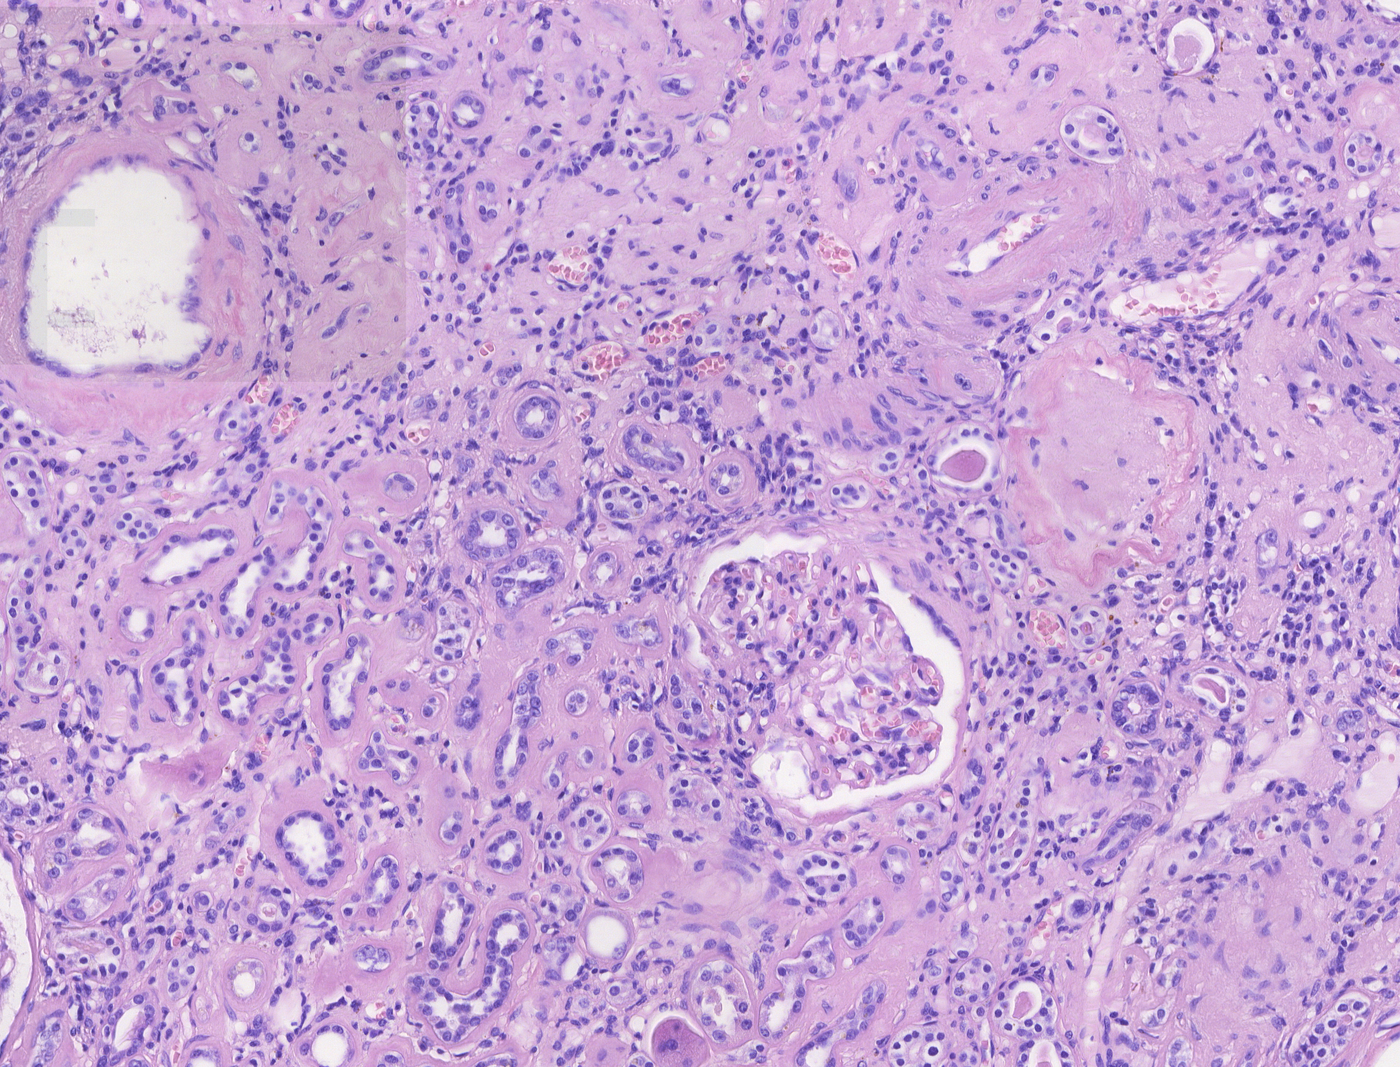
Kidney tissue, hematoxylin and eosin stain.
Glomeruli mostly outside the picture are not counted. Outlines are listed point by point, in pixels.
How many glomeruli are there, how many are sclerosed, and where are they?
2 glomeruli: 1 non-sclerosed and 1 sclerotic.
Non-sclerosed:
- 737,531 699,565 684,631 688,669 750,804 795,826 849,831 938,792 984,705 980,654 959,607 835,521 783,514
Sclerotic:
- 1119,341 1056,344 1012,389 1000,463 1049,576 1114,570 1168,546 1200,490 1200,421 1172,373